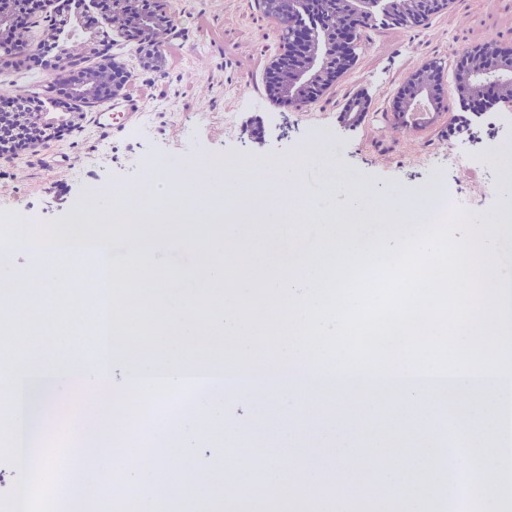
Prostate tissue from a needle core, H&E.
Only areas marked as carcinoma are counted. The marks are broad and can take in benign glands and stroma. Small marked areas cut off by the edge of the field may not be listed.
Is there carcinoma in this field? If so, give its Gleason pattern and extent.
Yes: adenocarcinoma of the prostate, Gleason patterns 3 and 4.
Pattern 3 in about 50% and pattern 4 in about 30% of the tissue.